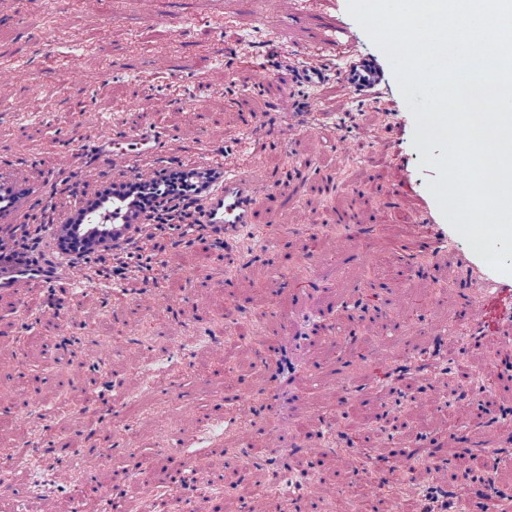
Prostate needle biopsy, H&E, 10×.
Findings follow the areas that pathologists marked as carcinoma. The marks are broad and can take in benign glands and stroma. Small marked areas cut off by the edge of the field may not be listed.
No carcinoma. Benign prostate.